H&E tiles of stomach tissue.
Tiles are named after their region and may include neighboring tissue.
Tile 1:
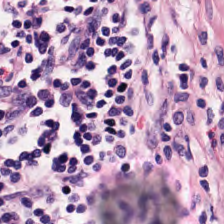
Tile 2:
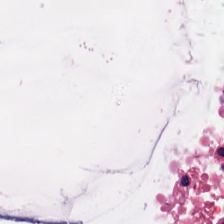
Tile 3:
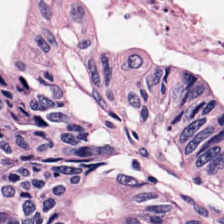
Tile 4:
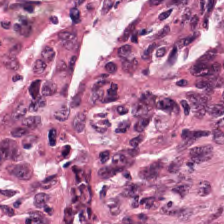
Tile 1: lymphocyte aggregate.
Tile 2: mucin.
Tile 3: tumor epithelium.
Tile 4: tumor epithelium.